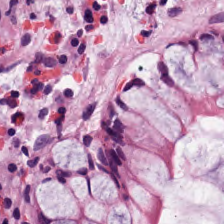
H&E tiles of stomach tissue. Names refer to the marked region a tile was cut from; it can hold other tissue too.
Tissue type: normal gastric mucosa.
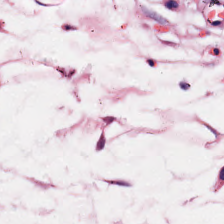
Tissue type: mucin.